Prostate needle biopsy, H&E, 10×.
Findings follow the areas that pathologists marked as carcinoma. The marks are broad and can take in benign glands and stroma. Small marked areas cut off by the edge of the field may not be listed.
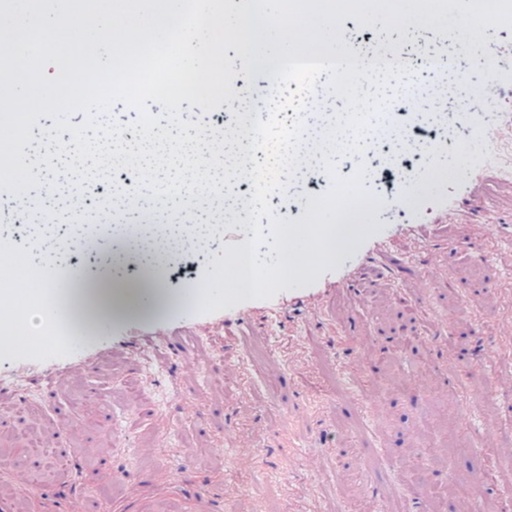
Benign prostatic tissue; no carcinoma.